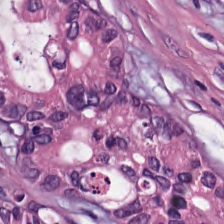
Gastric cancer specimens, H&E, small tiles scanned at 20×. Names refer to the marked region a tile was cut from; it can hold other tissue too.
Tumor epithelium.
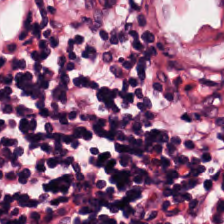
Lymphocyte aggregate.
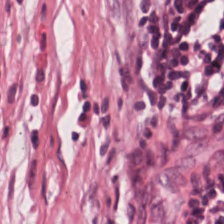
Stroma.
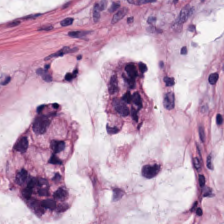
Tumor epithelium.
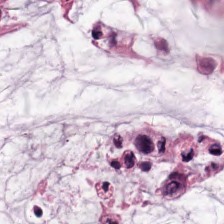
Mucin.
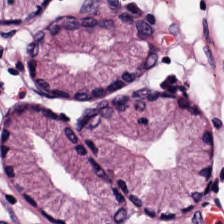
Normal gastric mucosa.